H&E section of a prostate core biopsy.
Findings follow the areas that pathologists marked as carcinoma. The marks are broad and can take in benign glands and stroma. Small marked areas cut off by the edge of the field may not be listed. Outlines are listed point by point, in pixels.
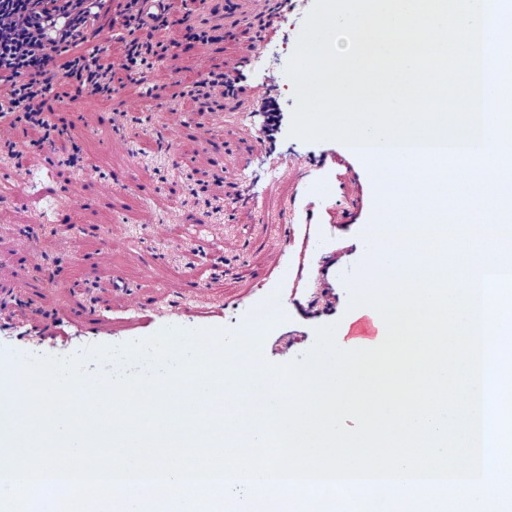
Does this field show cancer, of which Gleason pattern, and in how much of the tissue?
No carcinoma. Benign prostate.